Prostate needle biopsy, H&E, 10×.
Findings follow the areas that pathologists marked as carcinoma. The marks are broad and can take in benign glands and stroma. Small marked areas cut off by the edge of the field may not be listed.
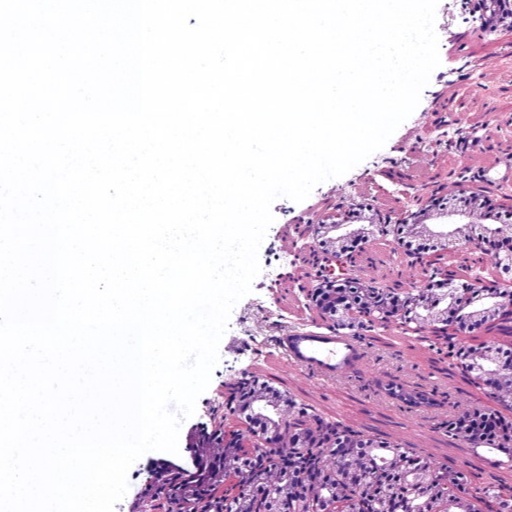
Adenocarcinoma, Gleason pattern 4 in about 55% of the tissue.
Cribriform pattern: absent.